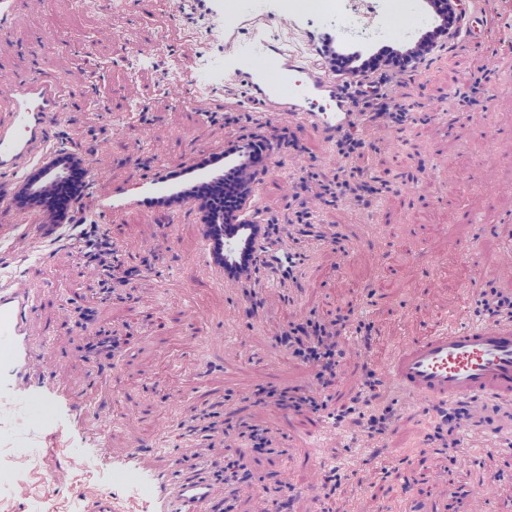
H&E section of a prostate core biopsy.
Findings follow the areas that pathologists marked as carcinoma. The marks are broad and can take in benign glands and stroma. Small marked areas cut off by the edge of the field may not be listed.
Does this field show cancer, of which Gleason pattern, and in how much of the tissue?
No carcinoma. Benign prostate.